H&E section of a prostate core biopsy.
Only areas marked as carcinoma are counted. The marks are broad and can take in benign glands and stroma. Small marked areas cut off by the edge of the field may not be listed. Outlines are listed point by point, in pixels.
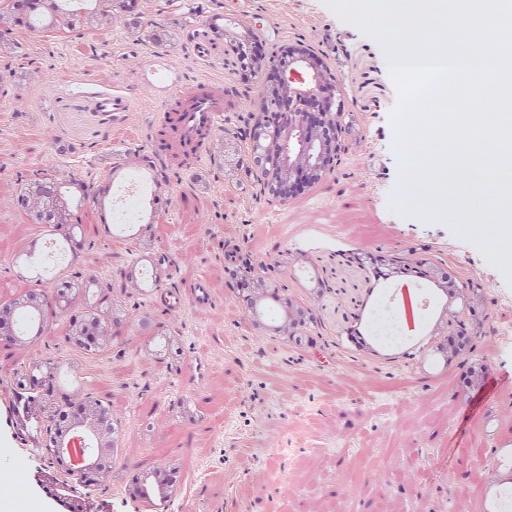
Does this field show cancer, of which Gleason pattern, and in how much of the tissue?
Yes: adenocarcinoma of the prostate, Gleason pattern 4.
Pattern 4 in about 45% of the tissue.
Pattern 4:
(298, 43) (276, 44) (265, 56) (265, 116) (238, 168) (218, 168) (204, 180) (166, 148) (102, 150) (52, 138) (41, 154) (24, 162) (0, 158) (1, 192) (16, 214) (36, 226) (11, 259) (16, 292) (0, 302) (3, 427) (35, 465) (48, 495) (70, 510) (102, 511) (109, 502) (136, 511) (181, 511) (186, 492) (181, 461) (169, 451) (123, 456) (107, 404) (77, 369) (85, 358) (120, 371) (131, 359) (151, 370) (182, 430) (205, 431) (213, 423) (213, 411) (187, 391) (187, 365) (201, 356) (197, 332) (172, 330) (187, 264) (166, 244) (162, 221) (173, 215) (211, 254) (184, 201) (190, 188) (231, 187) (238, 179) (276, 205) (295, 207) (330, 175) (340, 153) (335, 76) (318, 54)
(0, 108) (10, 98) (12, 88) (52, 61) (52, 56) (37, 38) (55, 36) (60, 18) (68, 14) (77, 16) (80, 24) (95, 26) (119, 24) (124, 27) (130, 44) (140, 55) (154, 61) (166, 61) (174, 51) (174, 43) (152, 15) (158, 0) (5, 0) (1, 2)
(169, 24) (177, 29) (211, 29) (209, 19) (215, 12) (231, 12) (235, 7) (252, 5) (254, 0) (201, 0) (187, 6) (174, 7) (169, 12)
(219, 271) (226, 299) (251, 326) (291, 353) (308, 358) (337, 353) (400, 369) (419, 384) (454, 379) (485, 411) (483, 430) (494, 448) (488, 460) (490, 480) (480, 494) (479, 507) (492, 511) (491, 500) (503, 495) (504, 486) (511, 486) (511, 463) (505, 462) (511, 435) (504, 433) (503, 409) (494, 402) (503, 366) (496, 349) (461, 323) (459, 296) (448, 279) (431, 270) (375, 264) (340, 247) (329, 253) (327, 263) (313, 245) (287, 251) (281, 264) (284, 283) (275, 277) (272, 285) (237, 287)